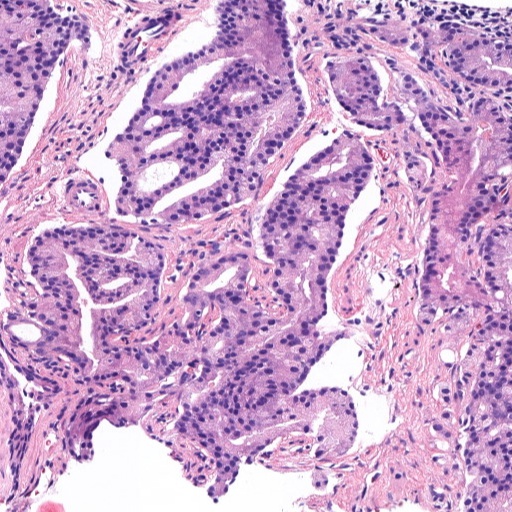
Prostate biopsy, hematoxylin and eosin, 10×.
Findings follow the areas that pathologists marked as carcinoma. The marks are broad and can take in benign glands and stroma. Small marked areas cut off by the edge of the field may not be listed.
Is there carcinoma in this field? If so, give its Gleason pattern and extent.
Yes: adenocarcinoma, Gleason pattern 4.
Pattern 4 in about 75% of the tissue.